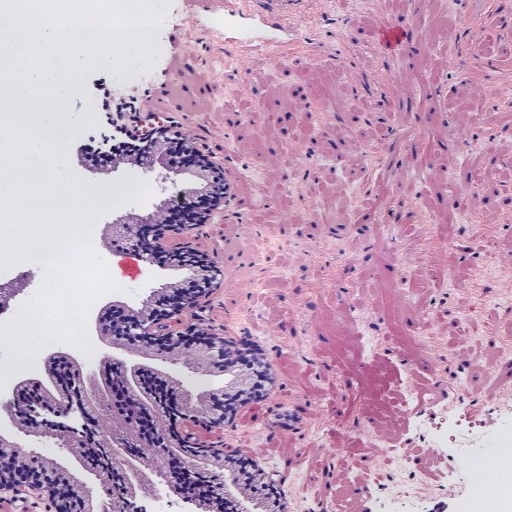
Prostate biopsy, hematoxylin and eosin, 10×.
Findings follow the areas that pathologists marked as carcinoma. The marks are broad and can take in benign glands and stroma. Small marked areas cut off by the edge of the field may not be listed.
Benign prostatic tissue; no carcinoma.